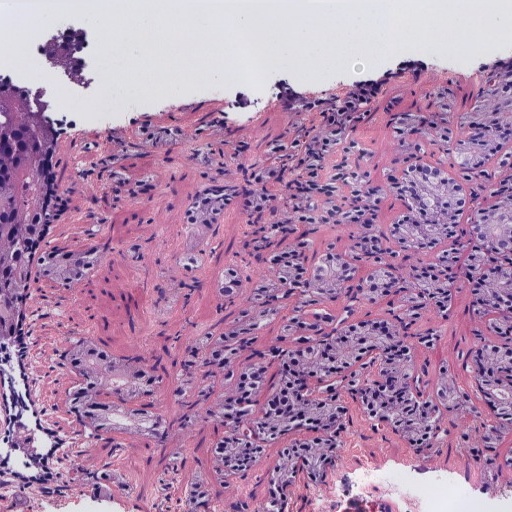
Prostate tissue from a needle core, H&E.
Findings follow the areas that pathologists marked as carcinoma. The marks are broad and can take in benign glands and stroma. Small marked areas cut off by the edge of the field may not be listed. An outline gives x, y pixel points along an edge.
Adenocarcinoma of the prostate, Gleason pattern 5 in about 70% of the tissue.
Pattern 5:
(0, 82) (0, 339) (11, 344) (28, 262) (55, 202) (45, 175) (48, 132)
(511, 61) (479, 76) (466, 107) (451, 84) (405, 109) (406, 88) (383, 103) (390, 83) (423, 67) (412, 60) (323, 102) (279, 93) (274, 106) (287, 126) (267, 141) (166, 120) (79, 169) (78, 182) (107, 180) (103, 208) (83, 225) (87, 243) (41, 254) (37, 276) (49, 287) (74, 287) (101, 267) (125, 205) (156, 182) (169, 152) (185, 147) (212, 176) (227, 173) (224, 165) (242, 172) (188, 203) (182, 237) (147, 298) (151, 354) (132, 358) (90, 337) (66, 351) (81, 377) (72, 402) (85, 430) (163, 439) (173, 406) (189, 414) (216, 396) (196, 421) (213, 445) (188, 463) (176, 511) (206, 507) (217, 480) (233, 488) (258, 454) (299, 434) (259, 480) (263, 509) (286, 511) (300, 474) (314, 489) (331, 468) (346, 397) (425, 468) (455, 421) (454, 447) (482, 488) (499, 490) (505, 438) (511, 475)